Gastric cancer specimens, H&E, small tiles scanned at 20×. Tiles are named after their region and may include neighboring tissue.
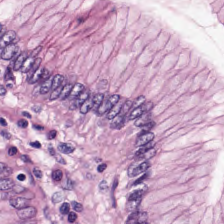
Tissue class: normal mucosa.
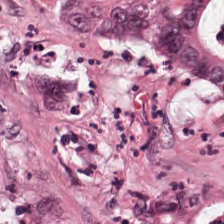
Tissue class: tumor epithelium.
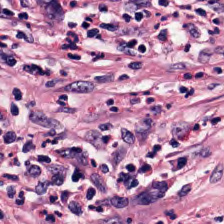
Tissue class: stroma.
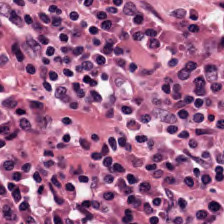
Tissue class: lymphocyte aggregate.